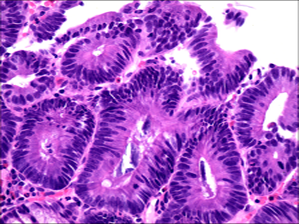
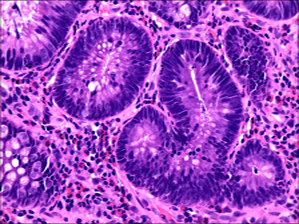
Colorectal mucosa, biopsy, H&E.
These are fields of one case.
Impression: low-grade dysplasia (intraepithelial neoplasia).